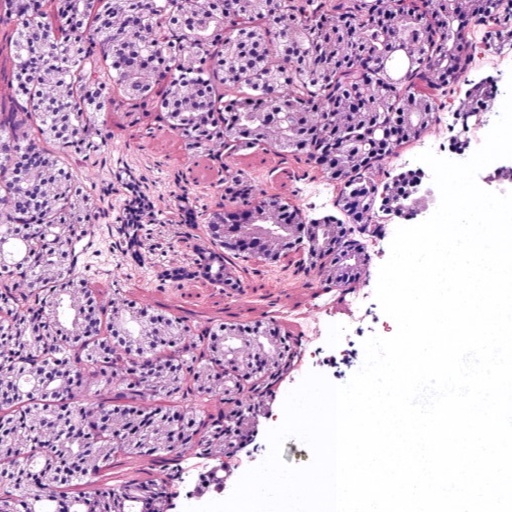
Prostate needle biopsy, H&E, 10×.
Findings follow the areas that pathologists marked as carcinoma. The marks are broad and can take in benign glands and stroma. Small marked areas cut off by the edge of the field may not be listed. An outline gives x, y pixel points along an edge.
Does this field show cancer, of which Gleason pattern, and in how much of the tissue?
Yes: adenocarcinoma, Gleason pattern 4.
Pattern 4 in nearly all of the tissue.
Pattern 4:
511,0 0,0 0,511 198,495